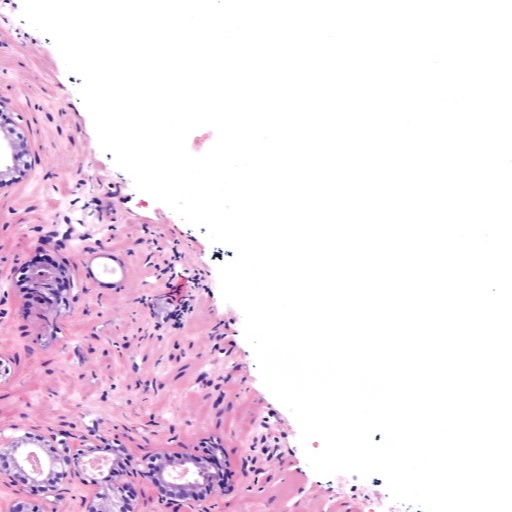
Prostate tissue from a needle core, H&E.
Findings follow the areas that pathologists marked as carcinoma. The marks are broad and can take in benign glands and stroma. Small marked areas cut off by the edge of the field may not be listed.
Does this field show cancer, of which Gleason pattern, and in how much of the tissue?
Yes: adenocarcinoma of the prostate, Gleason pattern 3.
Pattern 3 in about 15% of the tissue.